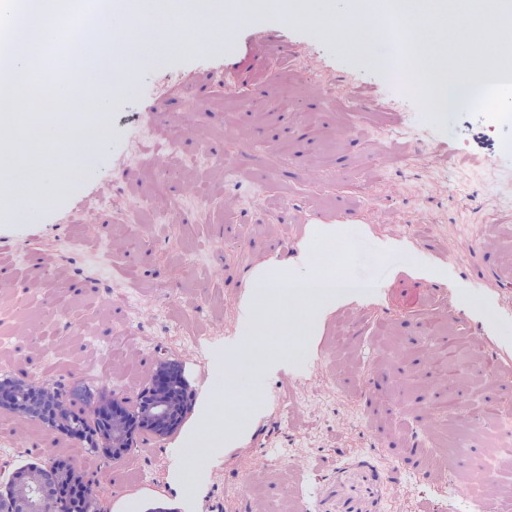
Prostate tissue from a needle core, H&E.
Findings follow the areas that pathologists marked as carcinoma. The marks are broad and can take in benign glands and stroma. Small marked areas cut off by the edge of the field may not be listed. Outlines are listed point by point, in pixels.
Prostatic adenocarcinoma, Gleason pattern 3 in about 10% of the tissue.
Pattern 3:
191,360 184,354 162,355 130,372 102,374 84,382 0,368 1,421 64,447 83,447 102,461 101,473 83,483 52,453 25,453 0,480 0,511 116,511 140,454 189,405 194,394